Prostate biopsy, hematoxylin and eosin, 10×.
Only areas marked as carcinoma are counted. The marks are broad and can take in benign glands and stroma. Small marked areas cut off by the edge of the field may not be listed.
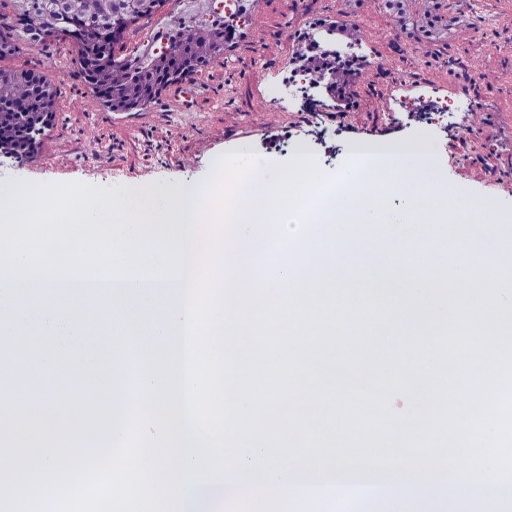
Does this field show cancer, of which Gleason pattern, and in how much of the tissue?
Yes: prostatic adenocarcinoma, Gleason pattern 5.
Pattern 5 in about 65% of the tissue.